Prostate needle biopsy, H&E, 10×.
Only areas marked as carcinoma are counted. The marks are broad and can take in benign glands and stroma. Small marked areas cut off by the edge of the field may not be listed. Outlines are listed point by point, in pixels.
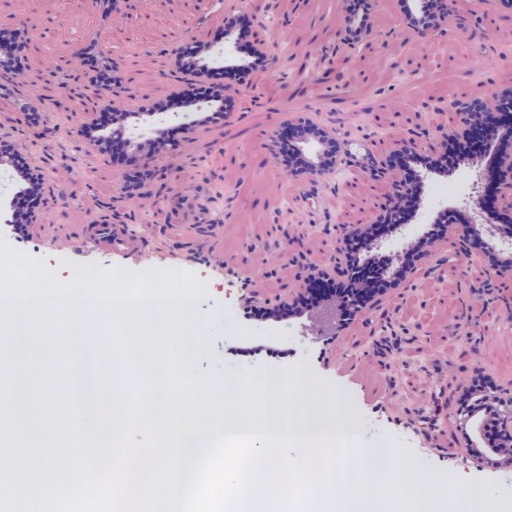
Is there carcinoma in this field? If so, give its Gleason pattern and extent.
No carcinoma. Benign prostate.